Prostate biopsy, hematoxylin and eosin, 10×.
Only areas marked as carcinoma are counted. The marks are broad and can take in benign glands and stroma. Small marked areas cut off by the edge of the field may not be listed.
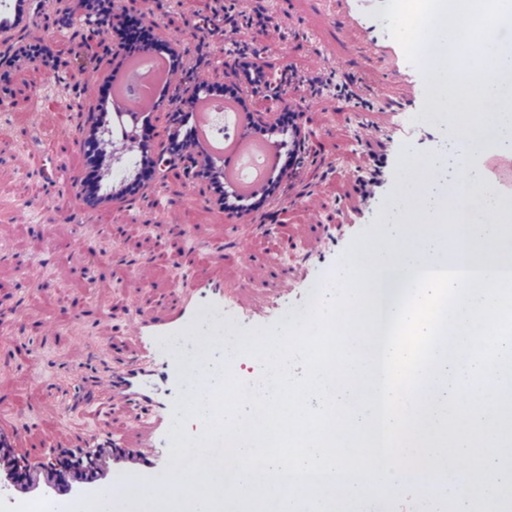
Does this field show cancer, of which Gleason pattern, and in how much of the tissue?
Benign prostatic tissue; no carcinoma.